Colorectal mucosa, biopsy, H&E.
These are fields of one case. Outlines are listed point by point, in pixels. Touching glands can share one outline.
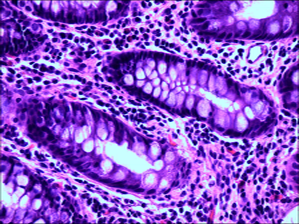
Crypts in the picture above:
0,0 0,56 37,50 47,37 41,32 41,25 31,25 23,13 12,8 6,0
0,153 0,223 89,223 76,201 60,192 51,179
12,0 16,6 23,6 45,19 103,24 111,18 125,16 129,0
27,120 28,135 39,151 73,175 80,172 155,197 189,173 181,151 165,138 144,136 113,115 78,102 46,98 45,108
107,57 102,69 106,79 144,105 193,116 209,129 234,138 272,133 276,123 272,101 257,87 234,81 218,66 154,51
194,1 191,25 200,42 298,39 298,0
298,60 288,63 277,81 283,105 294,118 298,117
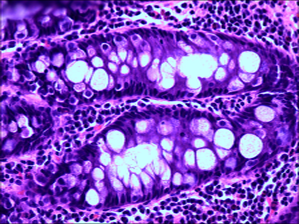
Crypts in the picture above:
0,40 16,32 41,37 94,24 101,28 114,5 110,0 0,0
48,108 35,108 23,99 5,93 0,96 0,158 25,153 53,134
298,63 264,42 155,27 42,43 15,66 39,94 58,101 137,94 188,101 254,89 259,95 224,120 180,104 142,112 132,106 61,162 44,166 38,192 44,202 107,210 261,166 298,139
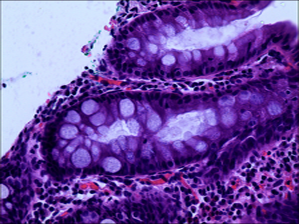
Crypts in the picture above:
3,157 0,159 0,223 20,223 33,195 31,175 23,164
298,27 287,21 268,24 206,50 176,50 165,44 188,26 225,25 271,0 186,0 124,25 107,50 120,79 165,80 234,70 265,53 285,67 264,70 241,85 220,86 212,94 149,89 76,96 68,105 57,106 44,128 40,152 52,183 77,175 163,171 174,163 188,167 184,177 213,188 251,148 298,125
177,195 167,199 147,191 116,200 75,200 55,223 184,223
Findings: bland colorectal crypts without dysplasia.